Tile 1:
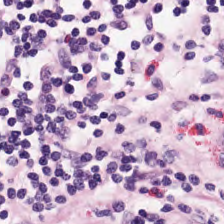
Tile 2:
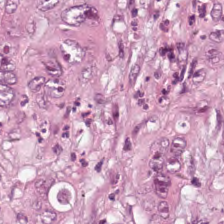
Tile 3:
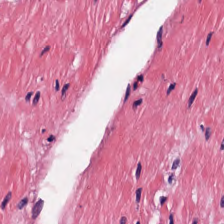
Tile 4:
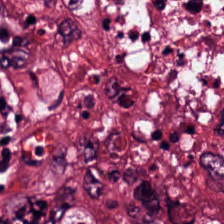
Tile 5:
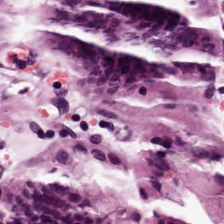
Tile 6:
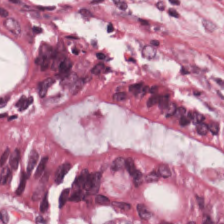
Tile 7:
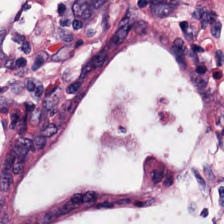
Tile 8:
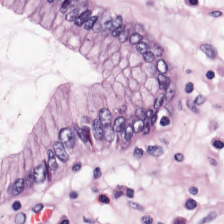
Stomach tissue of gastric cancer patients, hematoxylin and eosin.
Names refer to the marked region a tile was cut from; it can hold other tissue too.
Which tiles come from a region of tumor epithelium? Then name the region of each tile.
Tiles 2, 5, 6 and 7.
Tile 1: lymphocyte aggregate.
Tile 2: tumor epithelium.
Tile 3: muscle.
Tile 4: debris.
Tile 5: tumor epithelium.
Tile 6: tumor epithelium.
Tile 7: tumor epithelium.
Tile 8: normal mucosa.